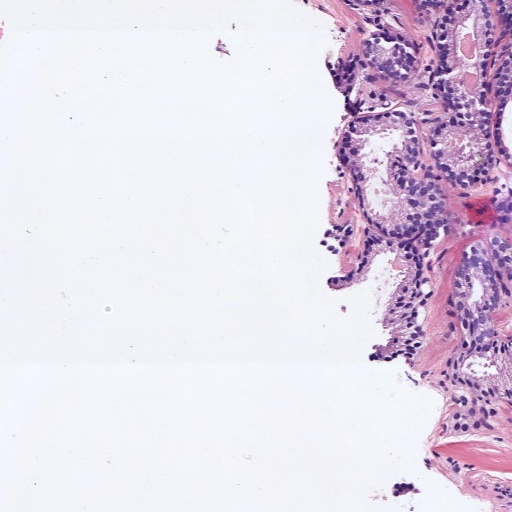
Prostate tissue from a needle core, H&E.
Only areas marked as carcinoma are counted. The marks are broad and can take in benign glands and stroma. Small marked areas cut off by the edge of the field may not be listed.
Diagnosis: adenocarcinoma of the prostate
Gleason pattern 3: nearly all of the tissue